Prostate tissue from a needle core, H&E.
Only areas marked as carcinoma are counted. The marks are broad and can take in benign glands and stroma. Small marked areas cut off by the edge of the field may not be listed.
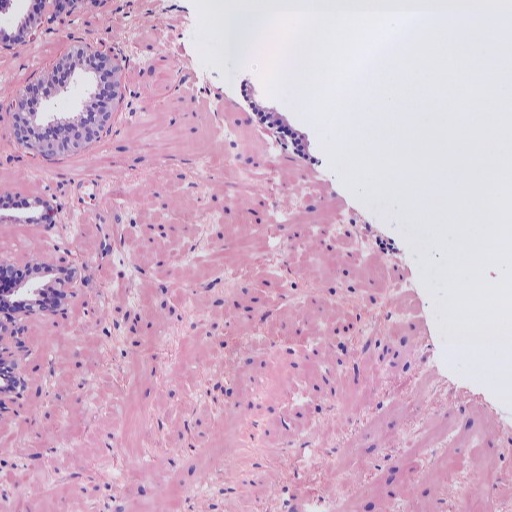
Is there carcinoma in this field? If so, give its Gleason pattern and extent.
Benign prostatic tissue; no carcinoma.